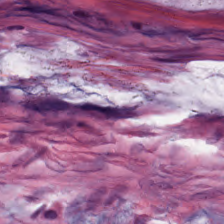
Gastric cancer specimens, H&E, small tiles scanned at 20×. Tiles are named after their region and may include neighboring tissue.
Tissue type: mucus.
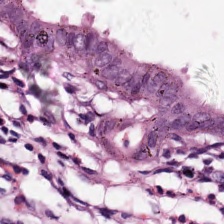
Tissue type: tumor epithelium.